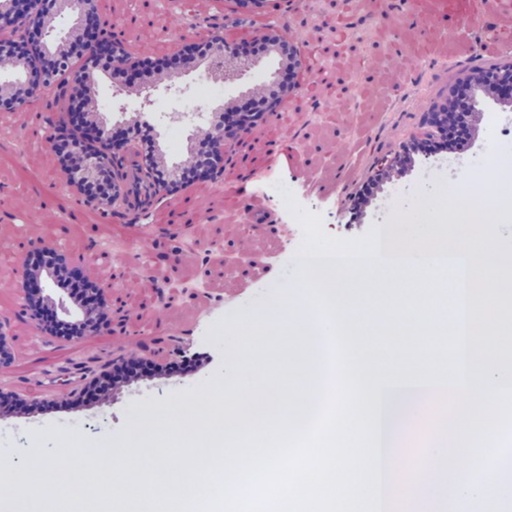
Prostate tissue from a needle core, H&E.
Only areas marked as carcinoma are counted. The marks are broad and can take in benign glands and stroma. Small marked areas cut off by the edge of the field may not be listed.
No carcinoma. Benign prostate.